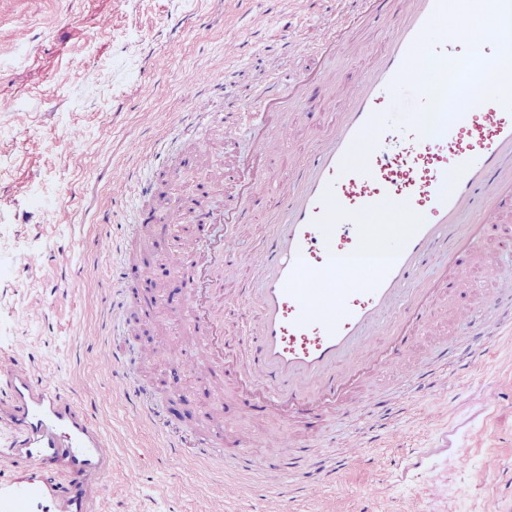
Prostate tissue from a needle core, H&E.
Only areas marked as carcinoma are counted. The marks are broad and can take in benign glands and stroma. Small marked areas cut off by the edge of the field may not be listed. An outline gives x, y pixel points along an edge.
Benign prostatic tissue; no carcinoma.